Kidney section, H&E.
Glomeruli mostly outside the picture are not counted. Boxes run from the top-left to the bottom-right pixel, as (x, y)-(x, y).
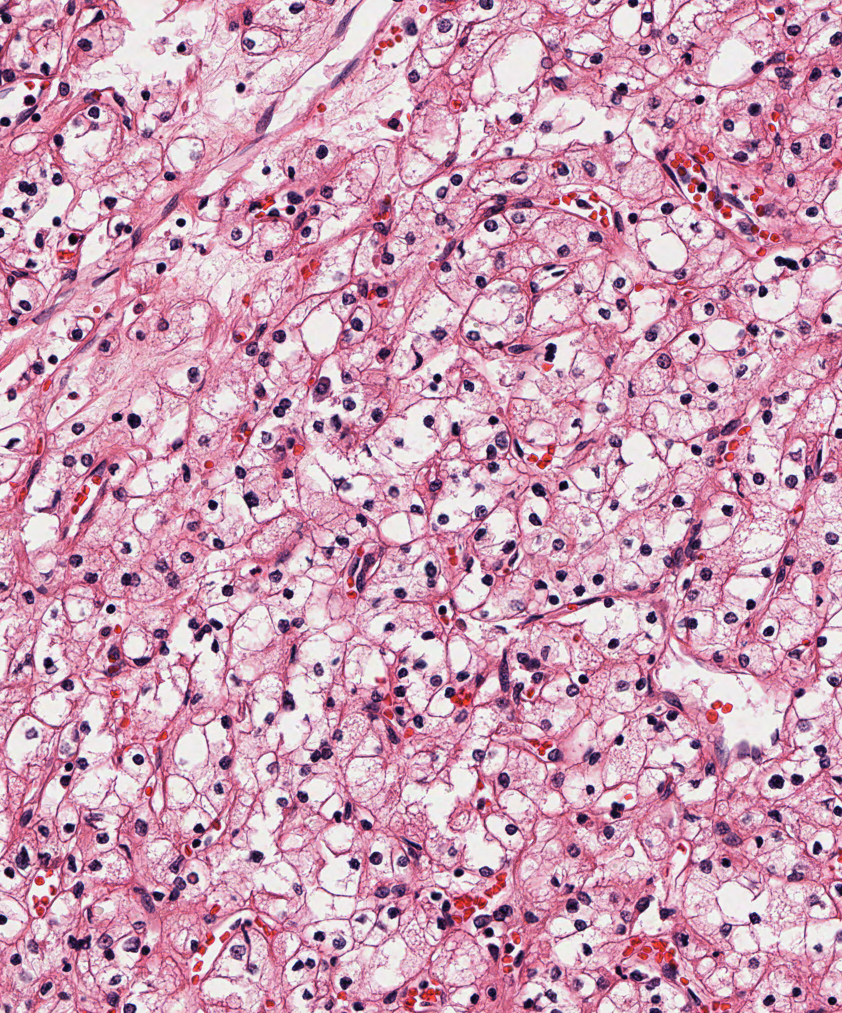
This field holds no glomerulus.